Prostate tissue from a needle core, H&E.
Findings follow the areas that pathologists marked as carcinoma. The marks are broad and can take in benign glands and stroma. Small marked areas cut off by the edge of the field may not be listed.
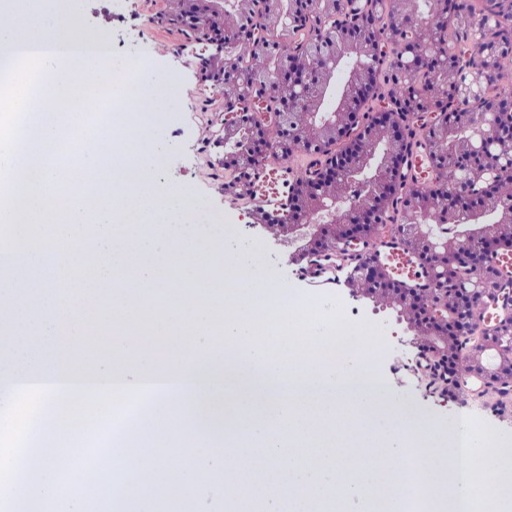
Diagnosis: adenocarcinoma of the prostate
Gleason pattern 4: nearly all of the tissue
No cribriform glands.